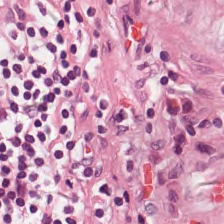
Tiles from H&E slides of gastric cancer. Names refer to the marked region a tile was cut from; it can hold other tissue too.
Lymphocyte aggregate.